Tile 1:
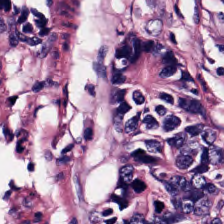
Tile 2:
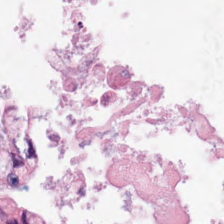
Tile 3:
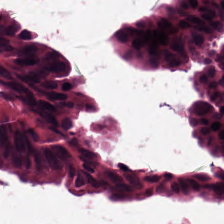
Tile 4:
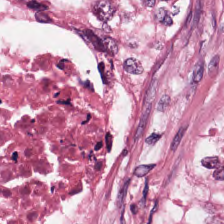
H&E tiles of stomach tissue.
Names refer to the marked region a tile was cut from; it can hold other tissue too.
Tile 1: tumor epithelium.
Tile 2: debris.
Tile 3: tumor epithelium.
Tile 4: debris.